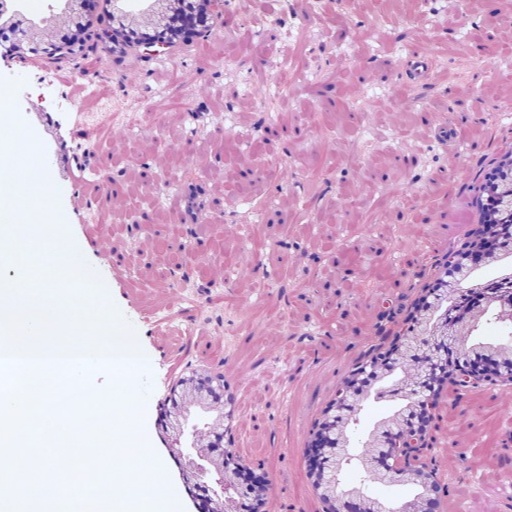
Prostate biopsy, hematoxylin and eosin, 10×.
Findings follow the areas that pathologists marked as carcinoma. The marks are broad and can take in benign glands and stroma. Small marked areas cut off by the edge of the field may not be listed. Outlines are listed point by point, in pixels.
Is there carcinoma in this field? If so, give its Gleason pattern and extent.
Benign prostatic tissue; no carcinoma.